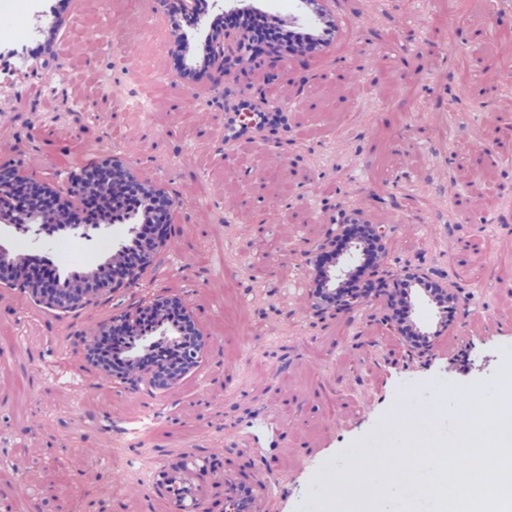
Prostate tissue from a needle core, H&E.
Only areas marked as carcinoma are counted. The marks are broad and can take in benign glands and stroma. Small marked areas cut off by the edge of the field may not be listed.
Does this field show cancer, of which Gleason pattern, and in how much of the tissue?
Benign prostatic tissue; no carcinoma.